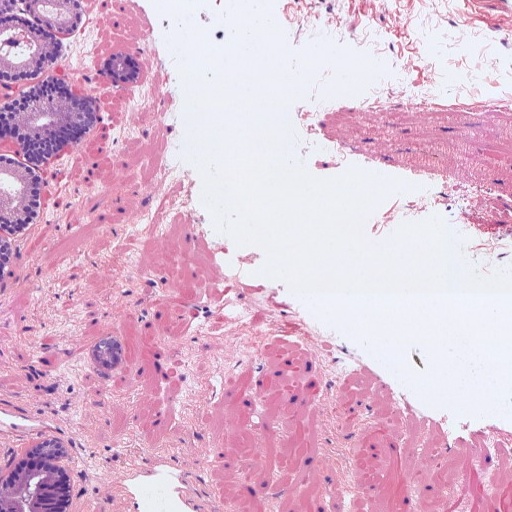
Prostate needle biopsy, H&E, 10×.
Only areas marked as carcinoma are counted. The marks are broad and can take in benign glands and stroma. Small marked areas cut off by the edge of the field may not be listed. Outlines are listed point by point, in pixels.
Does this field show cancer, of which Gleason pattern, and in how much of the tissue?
Yes: prostatic adenocarcinoma, Gleason pattern 3.
Pattern 3 in about 20% of the tissue.
Pattern 3:
61,441 53,436 40,436 18,451 0,472 0,511 60,511 71,485 69,461
129,0 0,0 0,312 116,149 113,53